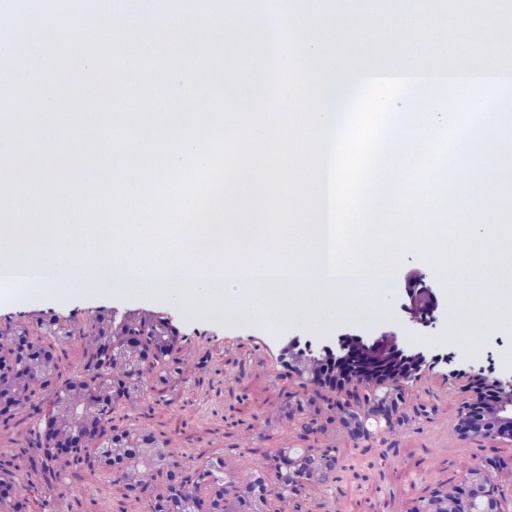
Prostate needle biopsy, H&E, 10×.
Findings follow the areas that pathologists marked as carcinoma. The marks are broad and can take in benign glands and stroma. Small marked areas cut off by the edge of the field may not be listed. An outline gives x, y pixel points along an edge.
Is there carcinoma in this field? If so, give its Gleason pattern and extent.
Yes: adenocarcinoma of the prostate, Gleason pattern 4.
Pattern 4 in about 50% of the tissue.
Pattern 4:
0,321 0,421 43,406 48,411 40,446 48,464 69,460 92,443 93,475 109,478 123,502 144,499 159,481 149,511 198,511 200,499 209,500 207,511 294,509 303,487 330,485 357,448 405,424 444,414 439,401 402,389 356,385 326,364 292,353 282,371 296,396 274,414 272,433 262,441 223,445 205,460 182,460 158,421 186,397 175,320 165,314 74,308
511,500 500,481 484,472 469,476 462,489 434,491 400,511 511,511